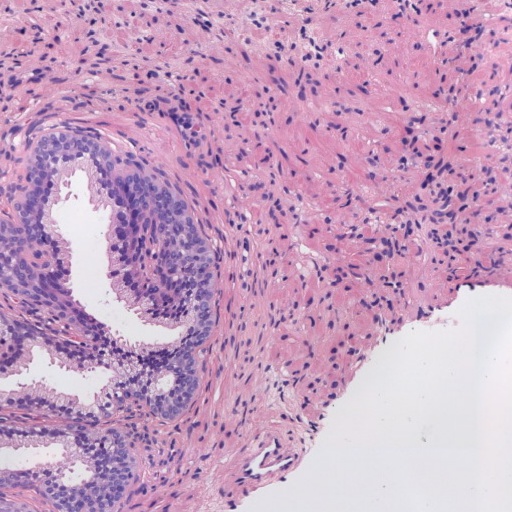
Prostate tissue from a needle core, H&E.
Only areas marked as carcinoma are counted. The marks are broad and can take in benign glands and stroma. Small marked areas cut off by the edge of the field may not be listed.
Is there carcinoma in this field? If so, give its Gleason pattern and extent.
No carcinoma. Benign prostate.